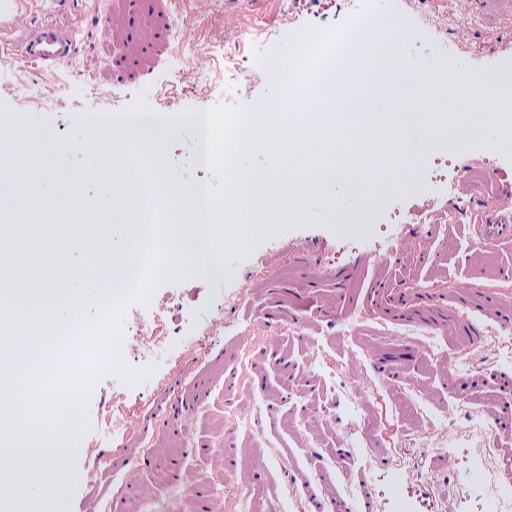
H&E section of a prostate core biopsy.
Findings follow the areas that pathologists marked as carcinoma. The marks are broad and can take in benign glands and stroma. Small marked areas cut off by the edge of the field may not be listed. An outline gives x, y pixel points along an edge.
No carcinoma. Benign prostate.